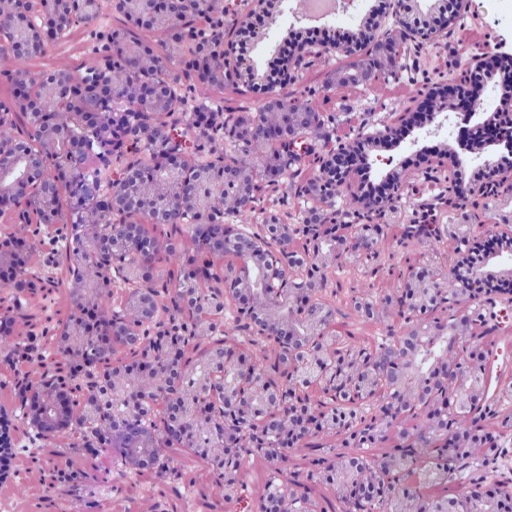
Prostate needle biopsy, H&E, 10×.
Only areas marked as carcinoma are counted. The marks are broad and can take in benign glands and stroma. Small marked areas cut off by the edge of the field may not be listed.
Adenocarcinoma of the prostate, Gleason pattern 4 in about 75% of the tissue.